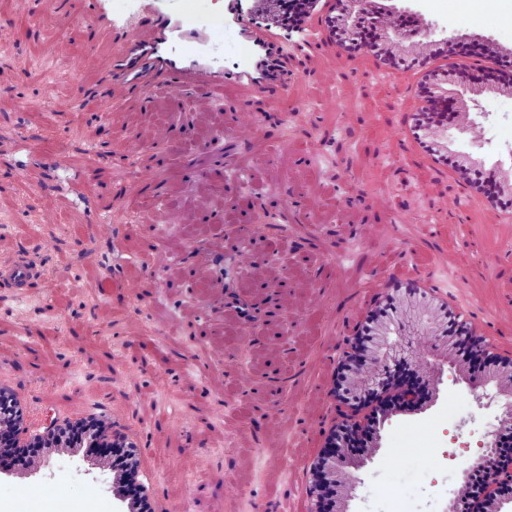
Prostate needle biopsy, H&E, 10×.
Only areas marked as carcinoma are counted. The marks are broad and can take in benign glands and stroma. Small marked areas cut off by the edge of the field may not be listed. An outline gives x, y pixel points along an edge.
No carcinoma. Benign prostate.